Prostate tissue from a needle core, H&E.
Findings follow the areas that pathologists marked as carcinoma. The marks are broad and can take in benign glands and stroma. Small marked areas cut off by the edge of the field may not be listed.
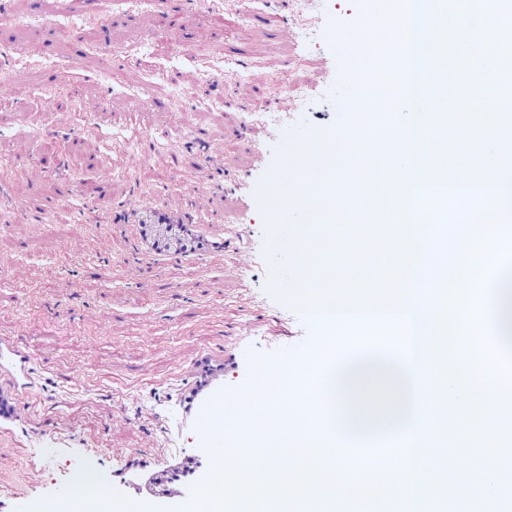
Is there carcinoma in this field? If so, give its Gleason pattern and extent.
Benign prostatic tissue; no carcinoma.